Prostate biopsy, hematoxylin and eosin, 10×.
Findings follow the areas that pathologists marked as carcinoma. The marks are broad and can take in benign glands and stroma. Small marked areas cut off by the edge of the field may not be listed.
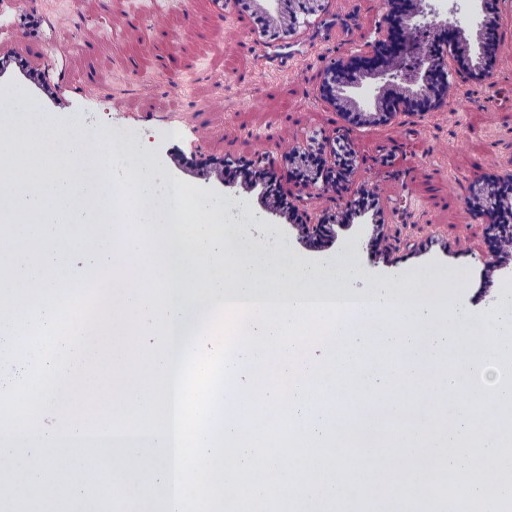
No carcinoma. Benign prostate.